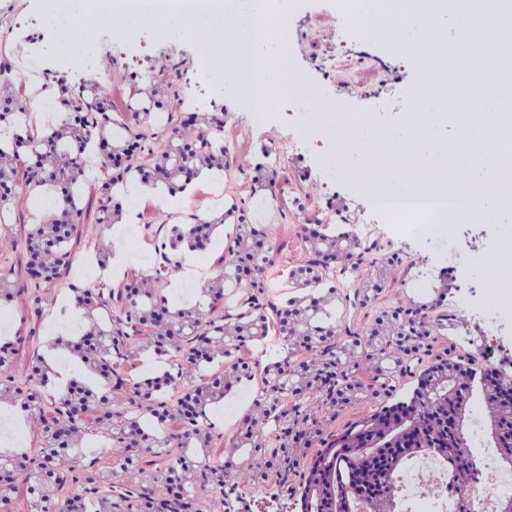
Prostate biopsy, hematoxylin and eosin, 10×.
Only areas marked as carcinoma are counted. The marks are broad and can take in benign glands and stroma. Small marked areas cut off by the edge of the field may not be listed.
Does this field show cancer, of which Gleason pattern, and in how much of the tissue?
Yes: adenocarcinoma, Gleason pattern 4.
Pattern 4 in about 90% of the tissue.